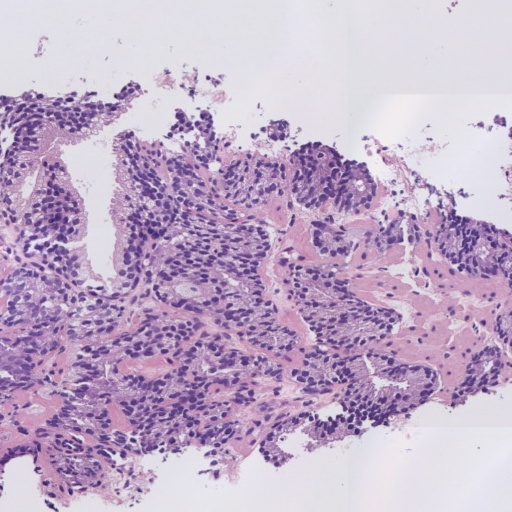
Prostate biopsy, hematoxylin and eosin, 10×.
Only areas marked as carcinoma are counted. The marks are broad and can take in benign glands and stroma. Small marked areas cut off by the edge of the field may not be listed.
Prostatic adenocarcinoma, Gleason pattern 4 in about 75% of the tissue.
No cribriform glands.